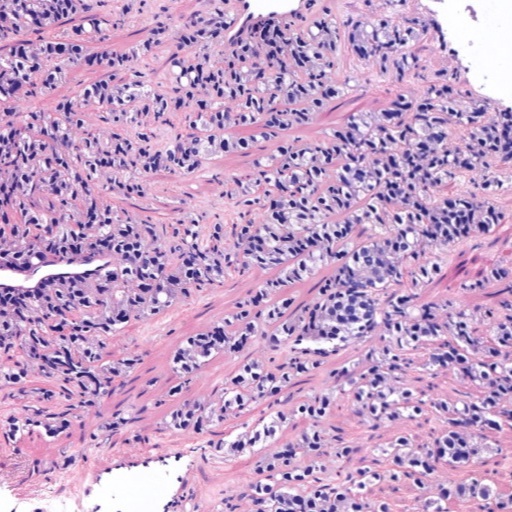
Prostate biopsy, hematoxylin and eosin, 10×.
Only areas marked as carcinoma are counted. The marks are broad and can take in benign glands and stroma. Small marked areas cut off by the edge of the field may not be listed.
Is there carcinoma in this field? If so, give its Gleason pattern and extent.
Yes: prostatic adenocarcinoma, Gleason pattern 5.
Pattern 5 in about 5% of the tissue.